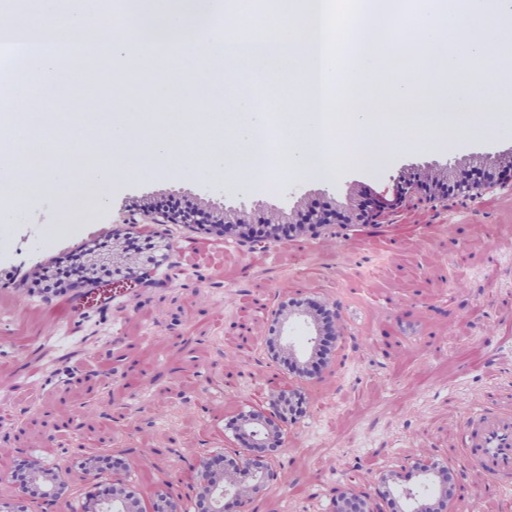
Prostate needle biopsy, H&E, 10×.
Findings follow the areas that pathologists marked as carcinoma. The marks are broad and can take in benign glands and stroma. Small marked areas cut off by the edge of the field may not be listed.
Prostatic adenocarcinoma, Gleason pattern 3 in about 20% of the tissue.